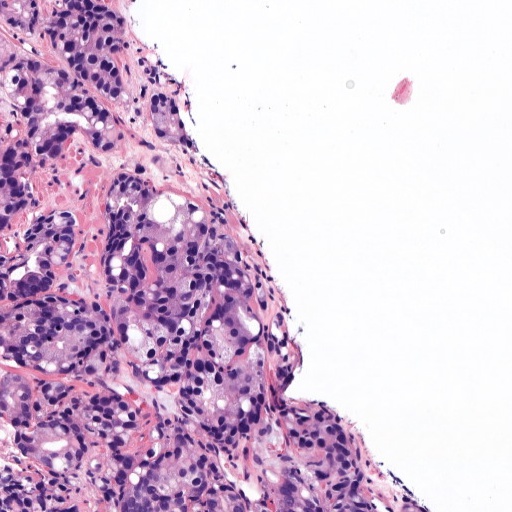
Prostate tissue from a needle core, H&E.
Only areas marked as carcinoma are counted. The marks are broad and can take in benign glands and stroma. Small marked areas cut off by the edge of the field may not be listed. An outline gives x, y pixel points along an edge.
Diagnosis: prostatic adenocarcinoma
Gleason pattern 4: about 55% of the tissue
Cribriform pattern: absent.
Pattern 4:
(114, 171) (98, 258) (109, 308) (69, 291) (0, 307) (0, 511) (271, 511) (187, 447) (166, 447) (139, 397) (121, 393) (136, 419) (94, 393) (128, 370) (238, 451) (272, 392) (266, 277) (189, 193)
(17, 135) (8, 135) (0, 146) (0, 237) (39, 203) (31, 149)
(295, 430) (290, 445) (292, 459) (273, 489) (273, 511) (394, 511) (368, 493) (359, 453) (338, 425) (325, 423)